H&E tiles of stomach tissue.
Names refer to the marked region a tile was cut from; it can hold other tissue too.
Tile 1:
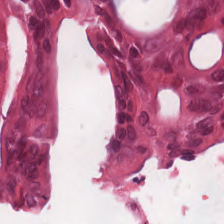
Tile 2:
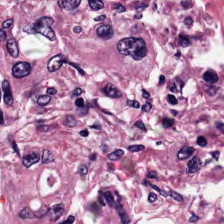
Tile 1: tumor epithelium.
Tile 2: tumor epithelium.